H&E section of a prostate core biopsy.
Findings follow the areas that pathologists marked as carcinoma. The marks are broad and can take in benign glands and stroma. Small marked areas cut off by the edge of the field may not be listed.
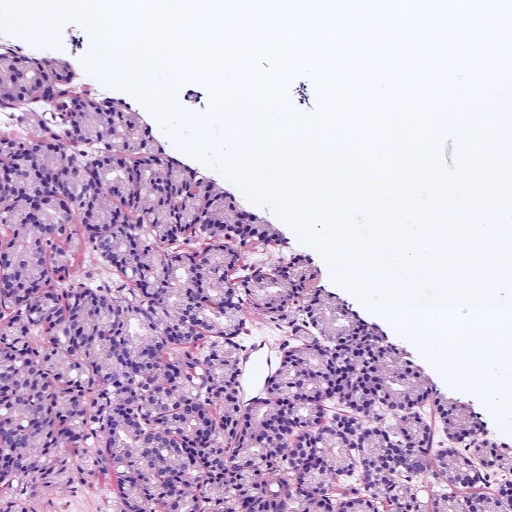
Adenocarcinoma, Gleason pattern 4 in nearly all of the tissue.
Cribriform pattern: absent.